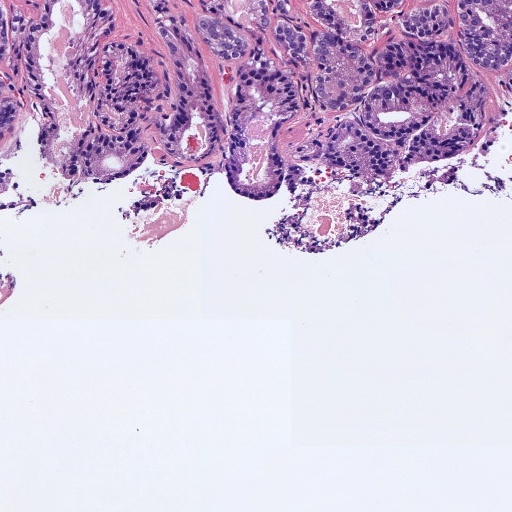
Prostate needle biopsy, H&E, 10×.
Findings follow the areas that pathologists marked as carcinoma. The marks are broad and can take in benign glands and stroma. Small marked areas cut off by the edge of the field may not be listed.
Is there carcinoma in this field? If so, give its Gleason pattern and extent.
Yes: prostatic adenocarcinoma, Gleason pattern 3.
Pattern 3 in nearly all of the tissue.